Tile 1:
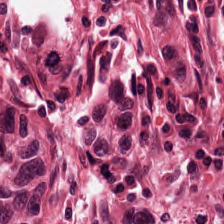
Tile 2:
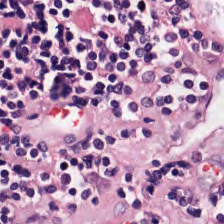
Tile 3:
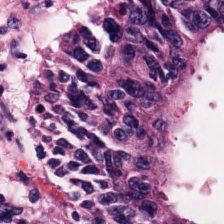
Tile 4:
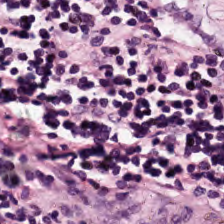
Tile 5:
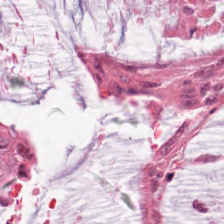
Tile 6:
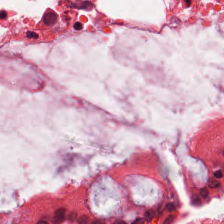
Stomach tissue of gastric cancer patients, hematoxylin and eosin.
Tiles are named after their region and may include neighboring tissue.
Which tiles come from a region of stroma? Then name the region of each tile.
None of them.
Tile 1: tumor epithelium.
Tile 2: lymphocyte aggregate.
Tile 3: tumor epithelium.
Tile 4: lymphocyte aggregate.
Tile 5: mucus.
Tile 6: mucus.